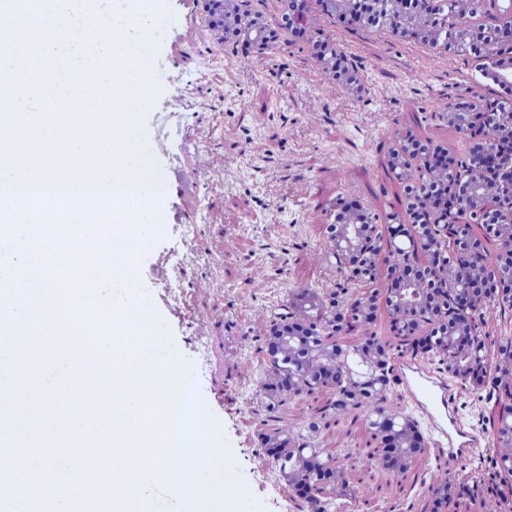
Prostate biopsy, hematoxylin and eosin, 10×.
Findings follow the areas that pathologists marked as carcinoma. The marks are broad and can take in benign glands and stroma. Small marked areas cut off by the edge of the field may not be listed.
Diagnosis: adenocarcinoma of the prostate
Gleason pattern 4: nearly all of the tissue
Cribriform pattern: absent.